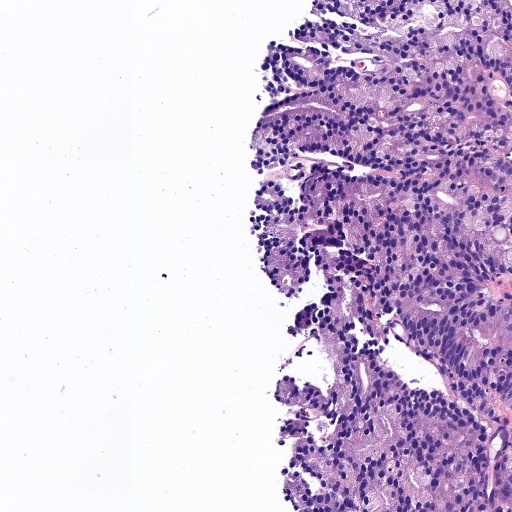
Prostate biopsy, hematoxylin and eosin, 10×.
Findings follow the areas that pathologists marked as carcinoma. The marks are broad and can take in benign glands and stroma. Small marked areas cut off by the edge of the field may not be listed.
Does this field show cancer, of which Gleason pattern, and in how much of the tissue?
Yes: adenocarcinoma of the prostate, Gleason pattern 4.
Pattern 4 in about 65% of the tissue.
There is a cribriform component.